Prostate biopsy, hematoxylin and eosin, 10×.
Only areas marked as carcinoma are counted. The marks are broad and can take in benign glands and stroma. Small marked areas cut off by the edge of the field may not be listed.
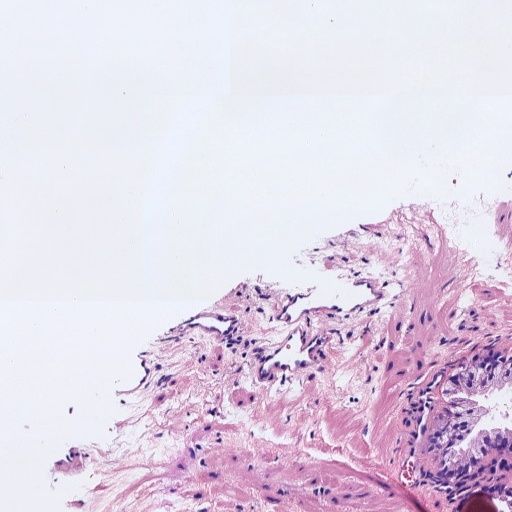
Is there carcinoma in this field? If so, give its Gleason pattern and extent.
No carcinoma. Benign prostate.